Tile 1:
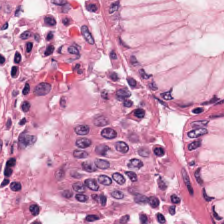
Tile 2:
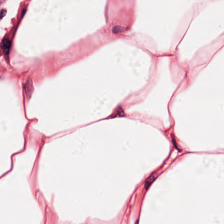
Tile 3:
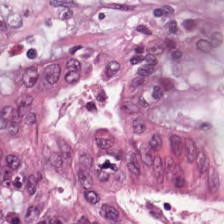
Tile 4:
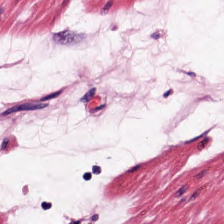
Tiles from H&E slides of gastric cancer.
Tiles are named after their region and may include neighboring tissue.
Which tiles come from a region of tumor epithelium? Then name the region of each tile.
Tile 3.
Tile 1: normal gastric mucosa.
Tile 2: adipose tissue.
Tile 3: tumor epithelium.
Tile 4: smooth muscle.